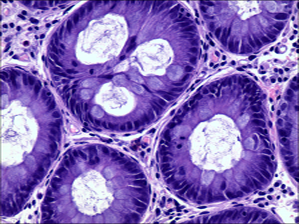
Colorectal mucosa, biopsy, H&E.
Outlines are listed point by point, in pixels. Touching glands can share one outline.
Impression: low-grade dysplasia (intraepithelial neoplasia).
Glands:
14,67 0,70 0,215 21,210 47,172 62,123 50,91
20,0 27,6 41,9 47,9 50,6 67,0
144,173 103,145 69,151 46,191 40,223 139,223 148,205
89,0 51,36 52,79 82,121 135,129 185,89 199,36 176,0
244,75 199,87 163,129 163,174 180,194 209,201 231,199 271,179 273,156 261,108 264,94
279,222 270,211 256,207 238,207 226,210 221,210 210,214 203,214 182,223 279,223
200,10 222,44 232,52 246,53 277,37 293,0 200,0
298,73 290,82 287,100 278,110 281,152 289,172 298,181